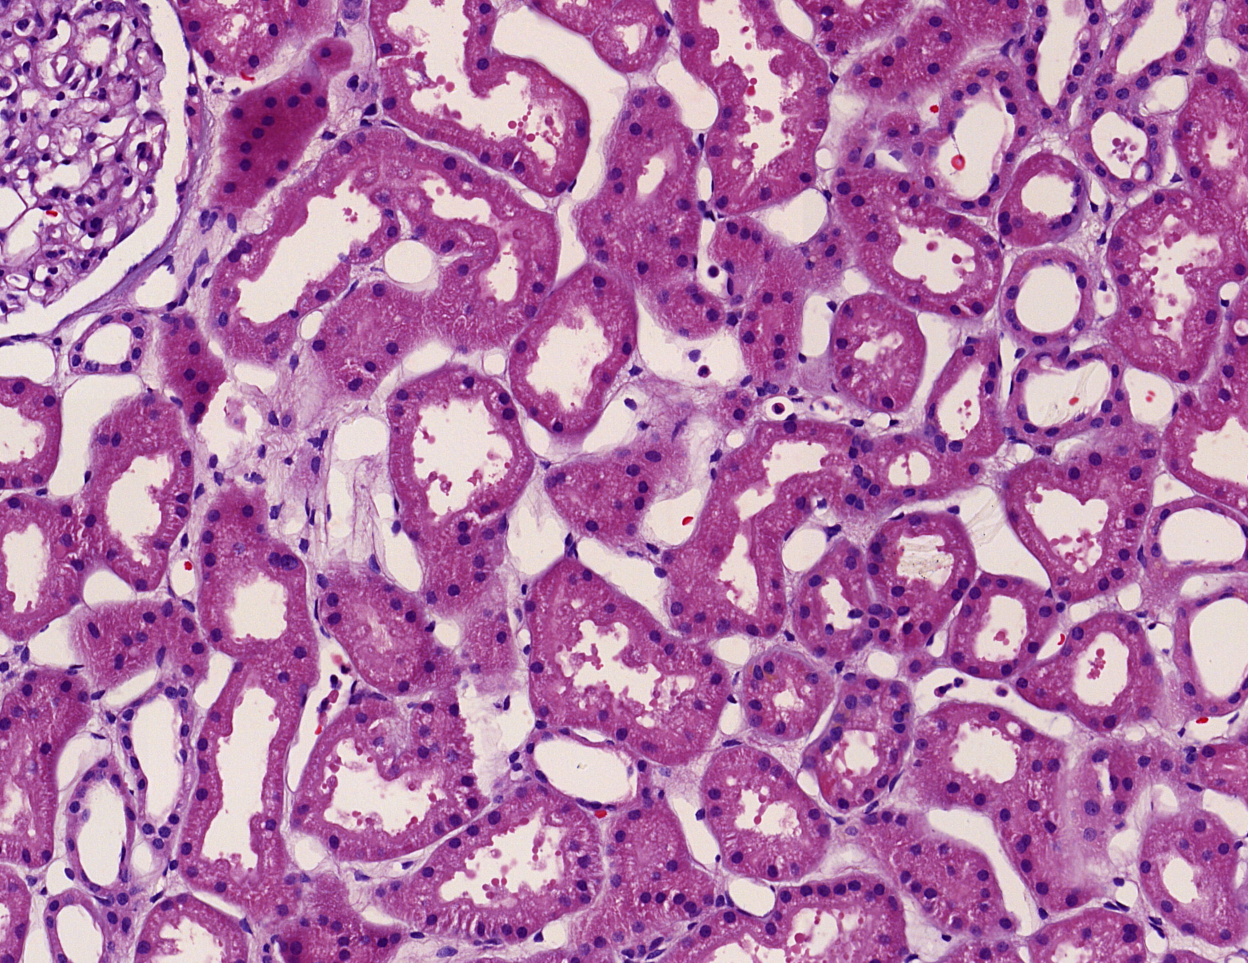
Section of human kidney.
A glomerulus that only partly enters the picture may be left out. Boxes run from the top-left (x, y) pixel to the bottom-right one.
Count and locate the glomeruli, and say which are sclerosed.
One normal glomerulus.
Normal:
- (0, 0) to (206, 345) (cut by the edge)